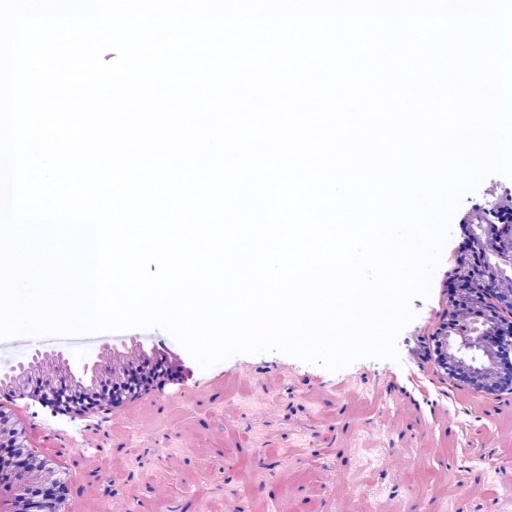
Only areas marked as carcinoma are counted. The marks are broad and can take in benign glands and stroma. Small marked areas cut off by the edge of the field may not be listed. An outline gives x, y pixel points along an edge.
Prostate tissue from a needle core, H&E.
Prostatic adenocarcinoma, Gleason pattern 3 in about 15% of the tissue.
Pattern 3:
511,182 489,188 456,229 435,303 417,297 422,322 411,329 448,387 480,404 511,399